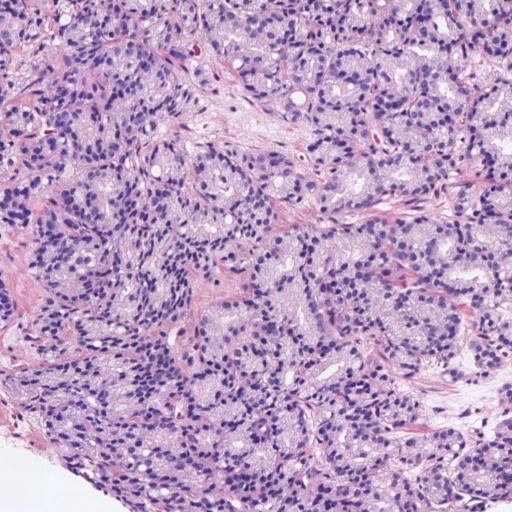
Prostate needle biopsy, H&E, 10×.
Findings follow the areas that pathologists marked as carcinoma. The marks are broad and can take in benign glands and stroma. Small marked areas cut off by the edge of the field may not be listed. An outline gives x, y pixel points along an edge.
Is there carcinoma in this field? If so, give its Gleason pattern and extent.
Yes: adenocarcinoma of the prostate, Gleason pattern 4.
Pattern 4 in about 85% of the tissue.
Pattern 4:
0,384 69,228 355,107 431,0 0,0
511,0 485,1 430,134 118,289 57,363 45,436 152,511 511,506